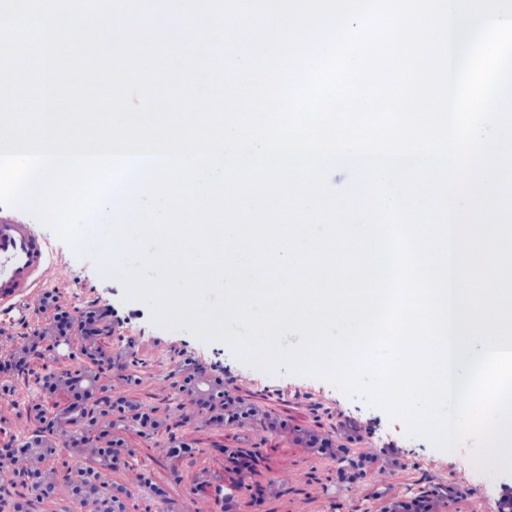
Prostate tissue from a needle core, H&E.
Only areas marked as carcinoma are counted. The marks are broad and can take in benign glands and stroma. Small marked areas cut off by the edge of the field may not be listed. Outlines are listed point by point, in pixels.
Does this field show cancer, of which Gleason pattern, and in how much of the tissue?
Yes: prostatic adenocarcinoma, Gleason pattern 4.
Pattern 4 in about 60% of the tissue.
Pattern 4:
(0, 288) (0, 511) (406, 511) (348, 468) (196, 413) (155, 371) (73, 344)